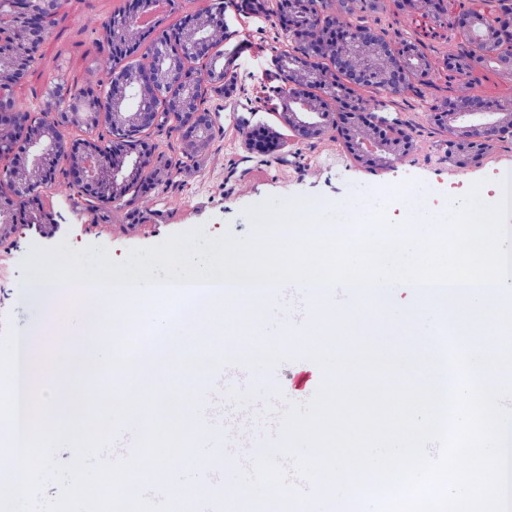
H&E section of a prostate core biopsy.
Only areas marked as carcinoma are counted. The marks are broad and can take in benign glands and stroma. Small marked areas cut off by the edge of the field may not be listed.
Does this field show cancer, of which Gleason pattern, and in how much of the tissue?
Yes: adenocarcinoma of the prostate, Gleason pattern 3.
Pattern 3 in about 90% of the tissue.